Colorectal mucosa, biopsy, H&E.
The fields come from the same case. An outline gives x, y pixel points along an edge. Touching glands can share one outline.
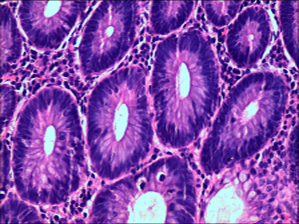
Epithelium in the picture above:
5,4 0,5 0,77 11,69 10,64 20,53 20,35 12,12
7,84 0,85 0,132 10,120 17,104 16,93 13,87
0,142 0,190 3,190 8,182 9,151
0,205 0,223 43,223 43,219 33,208 11,198
56,86 30,98 14,136 16,188 23,199 38,205 66,199 77,188 84,163 76,107
18,13 30,44 38,49 53,47 66,36 76,16 85,8 85,0 20,0
137,0 102,0 93,12 79,46 79,66 84,74 114,65 132,45 139,20
139,67 115,72 87,97 91,169 101,177 127,172 148,152 152,130
185,159 161,158 135,176 103,185 92,203 90,223 194,223 195,191
150,28 161,34 177,28 186,20 192,7 192,0 152,0
195,30 162,40 155,52 150,92 158,138 168,147 185,147 211,119 218,99 212,50
279,76 251,73 223,99 200,155 207,174 244,161 272,136 286,100
202,5 206,10 207,17 214,24 221,26 234,17 243,0 202,0
261,5 246,9 229,26 227,54 240,67 252,67 268,45 269,26
282,0 281,32 285,47 298,67 298,0
298,125 292,128 289,143 291,165 289,181 293,181 295,183 298,183
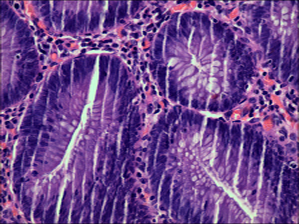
Epithelium in the picture above:
0,0 0,108 6,108 20,99 40,63 32,31 5,0
81,53 50,75 23,117 13,165 19,207 31,223 149,223 132,177 138,94 115,56
32,0 44,27 60,35 82,37 99,33 143,4 143,0
158,115 147,150 151,190 181,223 298,223 297,156 243,122 184,109
174,13 159,27 150,55 158,89 168,99 202,110 226,111 242,102 258,71 255,54 226,23 197,10
252,0 245,30 266,50 270,78 298,91 298,0
Diagnosis: low-grade intraepithelial neoplasia.